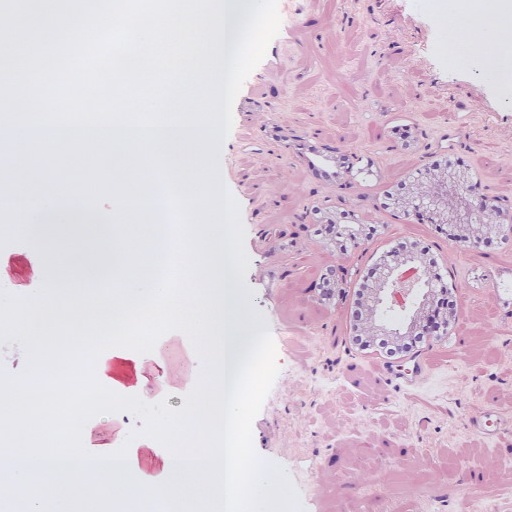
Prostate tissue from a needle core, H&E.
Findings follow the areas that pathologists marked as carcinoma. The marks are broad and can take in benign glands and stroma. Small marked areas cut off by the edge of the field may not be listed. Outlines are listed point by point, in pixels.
Adenocarcinoma of the prostate, Gleason pattern 3 in about 30% of the tissue.
Pattern 3:
266,121 257,130 318,180 345,179 375,195 307,208 307,216 320,224 309,231 309,239 328,244 338,256 321,266 308,302 331,316 345,301 350,303 347,340 353,352 396,362 442,343 460,313 463,284 511,304 511,296 502,293 502,279 511,278 511,267 498,261 501,248 511,242 511,194 487,186 472,157 435,157 382,186 379,178 387,164 419,156 427,146 412,115 390,117 381,127 390,147 365,155 304,135 284,120